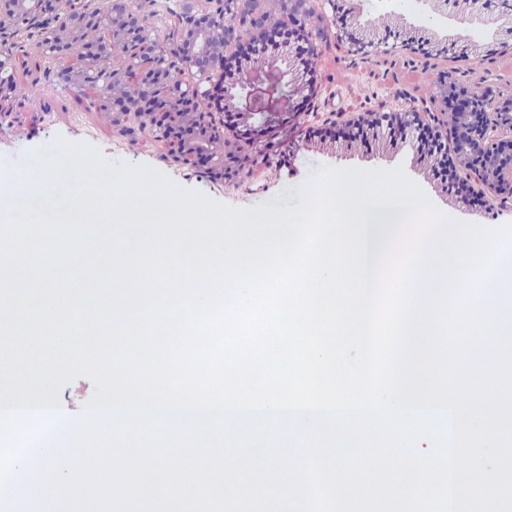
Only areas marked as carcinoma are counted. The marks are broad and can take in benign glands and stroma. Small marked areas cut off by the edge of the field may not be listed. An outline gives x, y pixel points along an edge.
Prostate needle biopsy, H&E, 10×.
Adenocarcinoma of the prostate, Gleason pattern 4 in about 35% of the tissue.
No cribriform glands.
Pattern 4:
0,127 16,139 30,139 38,132 38,112 23,88 39,89 41,84 16,43 31,34 37,55 52,58 76,49 69,61 51,73 61,93 99,93 97,119 129,148 140,151 142,141 144,146 162,145 167,157 184,169 214,174 219,169 221,131 213,114 213,84 207,68 228,51 239,29 248,25 261,32 271,29 275,10 264,5 277,3 0,0
281,0 284,17 305,31 317,42 318,47 326,47 329,42 330,46 333,45 333,22 328,17 331,11 328,0